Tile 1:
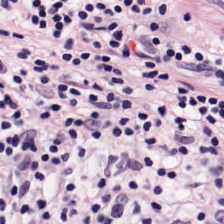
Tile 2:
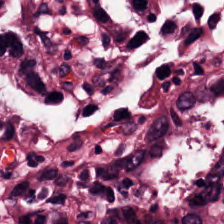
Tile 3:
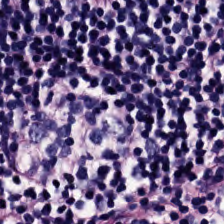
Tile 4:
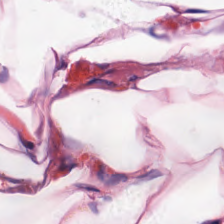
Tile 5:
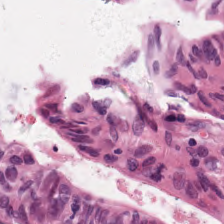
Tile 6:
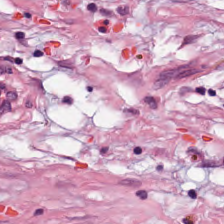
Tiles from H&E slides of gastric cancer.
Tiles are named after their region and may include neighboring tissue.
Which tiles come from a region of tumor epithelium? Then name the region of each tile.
Tiles 2 and 5.
Tile 1: lymphocyte aggregate.
Tile 2: tumor epithelium.
Tile 3: lymphocyte aggregate.
Tile 4: adipose tissue.
Tile 5: tumor epithelium.
Tile 6: stroma.